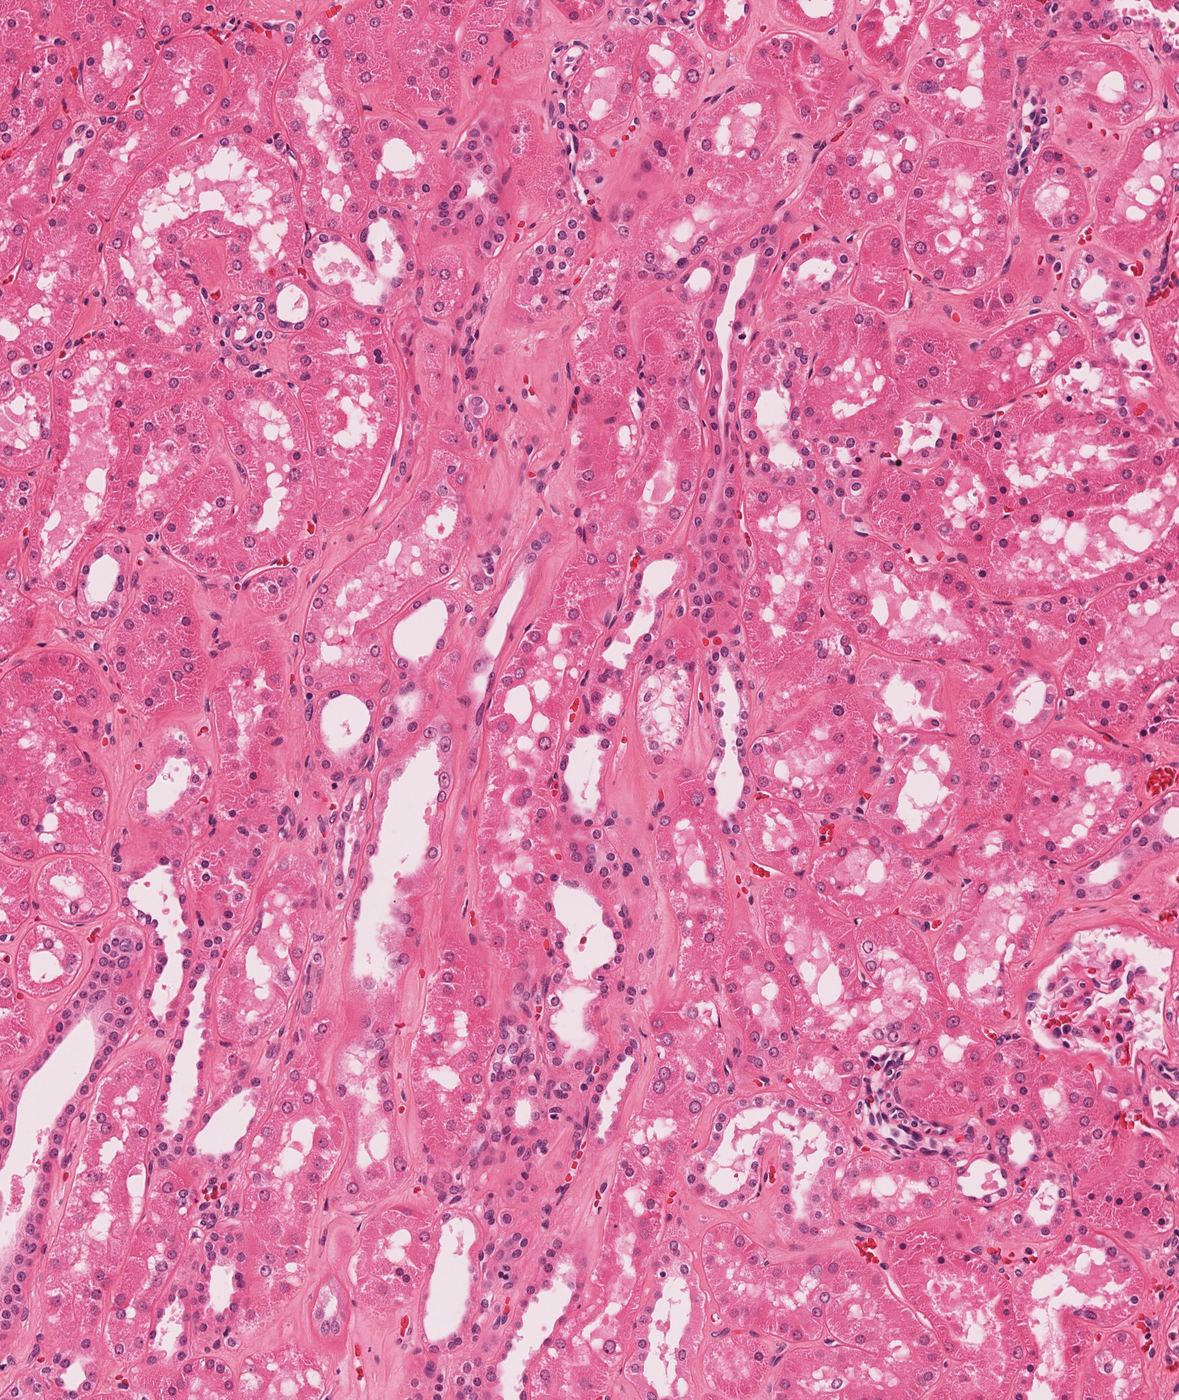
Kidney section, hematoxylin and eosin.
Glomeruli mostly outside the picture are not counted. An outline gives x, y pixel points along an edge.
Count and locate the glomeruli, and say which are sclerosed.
One normal glomerulus.
Normal:
- 1046,951 1022,998 1034,1050 1084,1069 1140,1068 1173,1028 1178,971 1153,929 1094,927